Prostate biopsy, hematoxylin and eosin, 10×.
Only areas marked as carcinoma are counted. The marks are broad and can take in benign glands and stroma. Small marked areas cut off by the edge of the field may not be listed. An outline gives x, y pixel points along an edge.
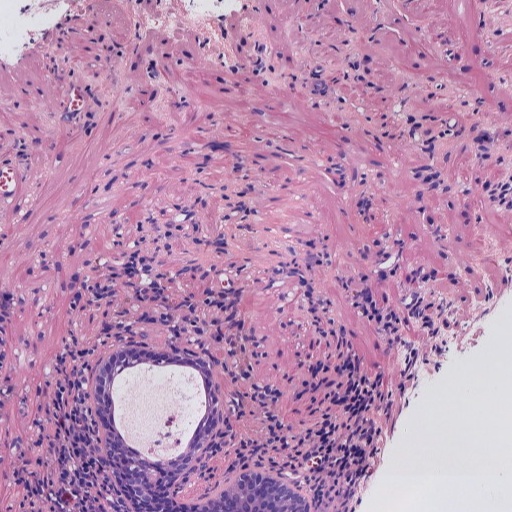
No carcinoma. Benign prostate.